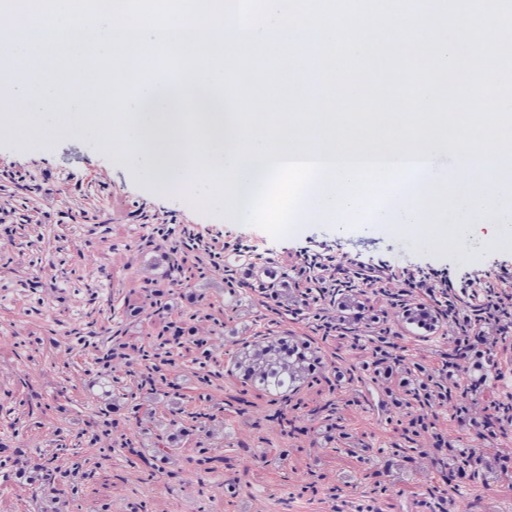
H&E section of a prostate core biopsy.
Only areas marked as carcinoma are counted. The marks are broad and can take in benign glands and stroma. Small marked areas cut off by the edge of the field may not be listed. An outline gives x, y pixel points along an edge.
Adenocarcinoma, Gleason pattern 5 in about 85% of the tissue.
Pattern 5:
(0, 199) (0, 511) (511, 511) (510, 342) (259, 243) (108, 244)